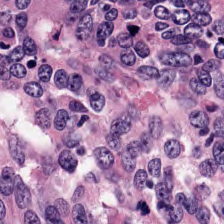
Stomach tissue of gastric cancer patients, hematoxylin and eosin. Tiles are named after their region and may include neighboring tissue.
Tumor epithelium.
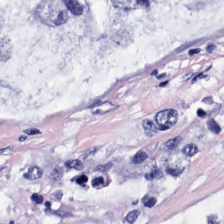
Mucin.
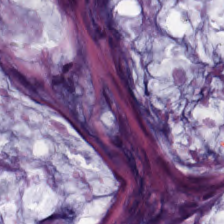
Mucin.
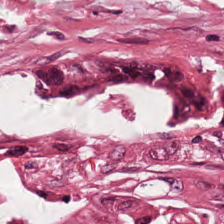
Tumor epithelium.
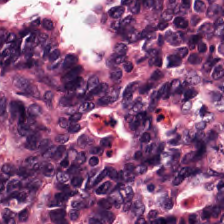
Tumor epithelium.
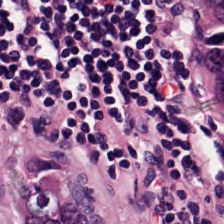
Lymphocyte aggregate.
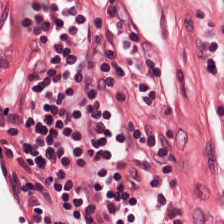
Lymphocyte aggregate.
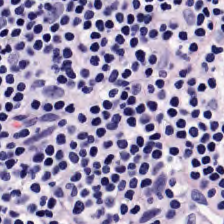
Lymphocyte aggregate.